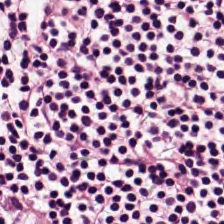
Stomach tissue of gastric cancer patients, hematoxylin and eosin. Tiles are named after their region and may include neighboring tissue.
Tissue type: lymphocyte aggregate.
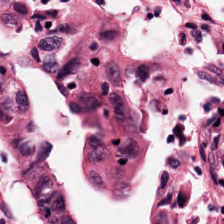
Tissue type: tumor epithelium.